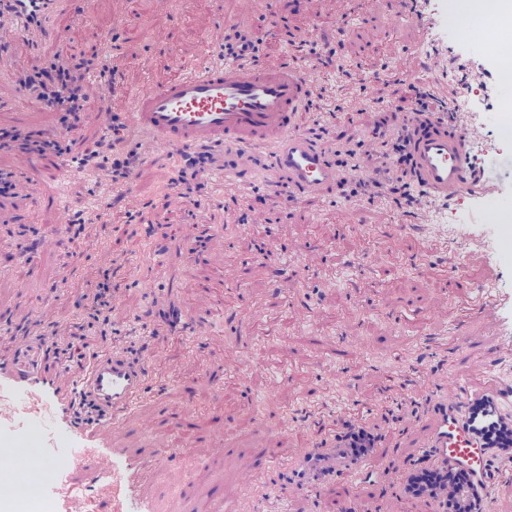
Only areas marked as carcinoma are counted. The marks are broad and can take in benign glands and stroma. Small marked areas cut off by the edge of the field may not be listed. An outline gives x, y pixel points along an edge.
H&E section of a prostate core biopsy.
Benign prostatic tissue; no carcinoma.